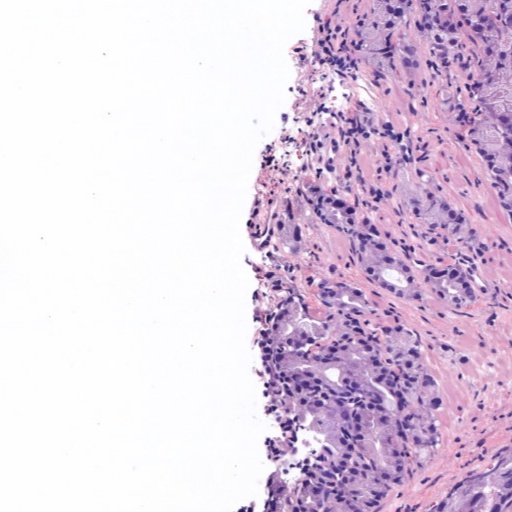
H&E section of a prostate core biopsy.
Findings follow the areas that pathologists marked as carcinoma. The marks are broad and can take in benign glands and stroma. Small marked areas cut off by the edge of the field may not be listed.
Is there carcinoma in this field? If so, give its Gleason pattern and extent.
Yes: adenocarcinoma of the prostate, Gleason pattern 4.
Pattern 4 in nearly all of the tissue.